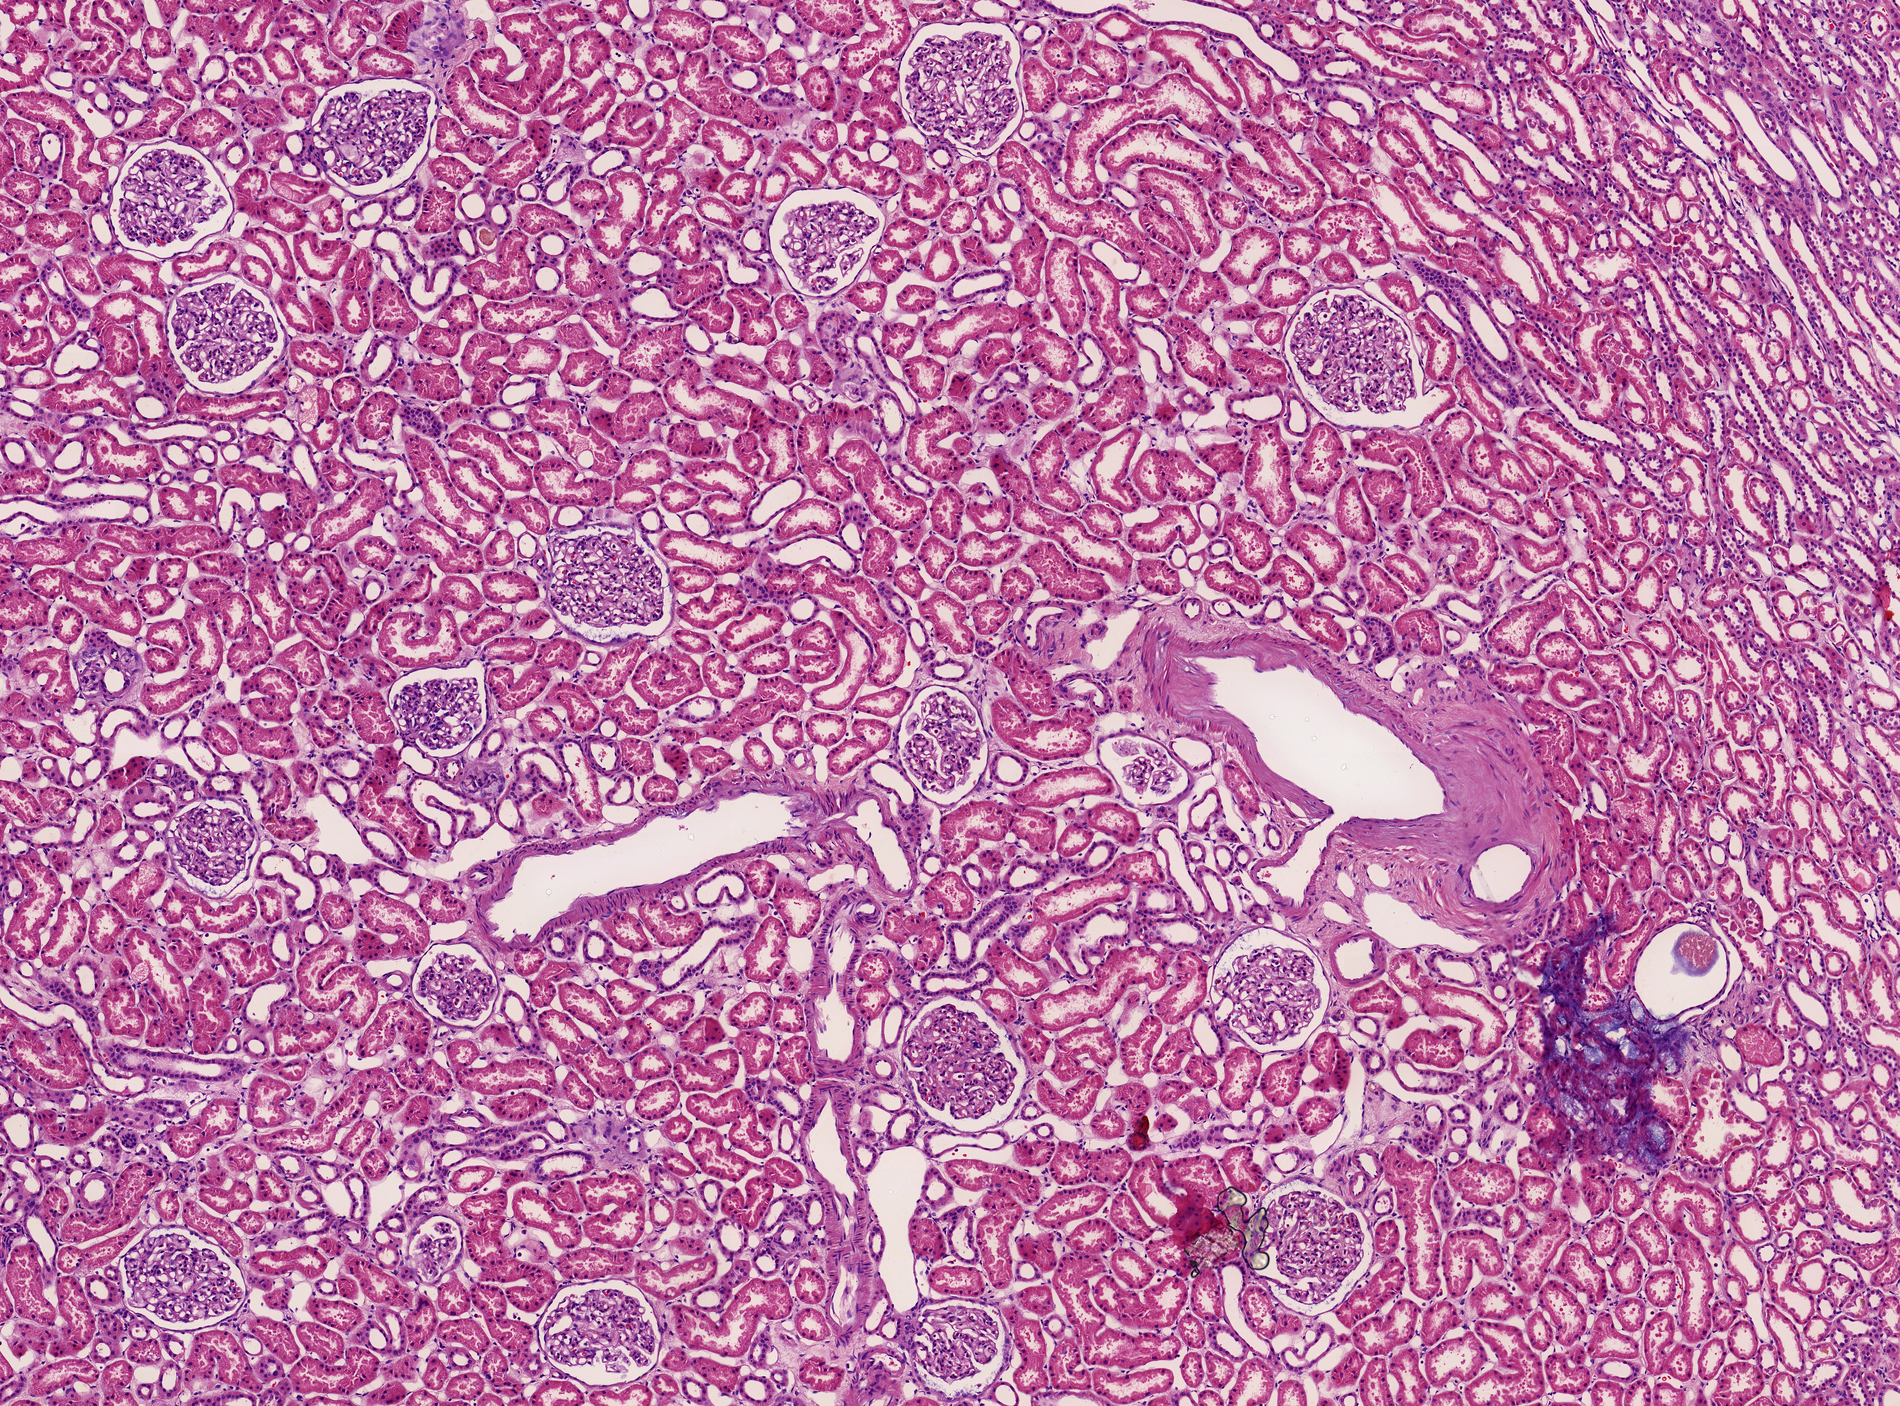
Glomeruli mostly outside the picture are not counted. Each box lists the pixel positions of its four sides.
Renal histology.
20 glomeruli, none sclerosed.
Normal:
- left=108, top=131, right=238, bottom=259
- left=119, top=1223, right=251, bottom=1339
- left=164, top=272, right=289, bottom=400
- left=166, top=796, right=258, bottom=898
- left=309, top=75, right=441, bottom=201
- left=388, top=657, right=492, bottom=762
- left=408, top=1212, right=464, bottom=1282
- left=411, top=943, right=501, bottom=1031
- left=537, top=1274, right=664, bottom=1386
- left=544, top=519, right=676, bottom=644
- left=768, top=185, right=892, bottom=298
- left=896, top=16, right=1027, bottom=164
- left=896, top=681, right=993, bottom=812
- left=898, top=994, right=1029, bottom=1134
- left=906, top=1297, right=1010, bottom=1402
- left=1095, top=724, right=1194, bottom=812
- left=1205, top=925, right=1339, bottom=1059
- left=1250, top=1176, right=1373, bottom=1317
- left=1281, top=289, right=1439, bottom=441
- left=1629, top=914, right=1734, bottom=1026